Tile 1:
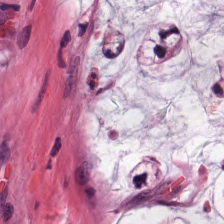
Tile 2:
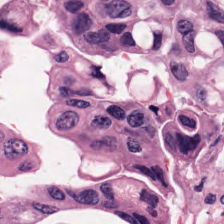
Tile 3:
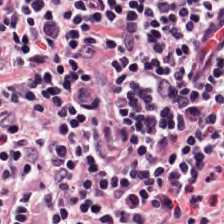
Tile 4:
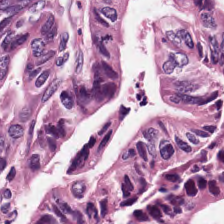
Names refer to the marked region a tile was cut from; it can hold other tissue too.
Gastric cancer specimens, H&E, small tiles scanned at 20×.
Tile 1: mucus.
Tile 2: tumor epithelium.
Tile 3: lymphocyte aggregate.
Tile 4: tumor epithelium.